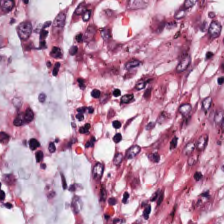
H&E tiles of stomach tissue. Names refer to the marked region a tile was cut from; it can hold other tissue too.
Tissue class: tumor epithelium.
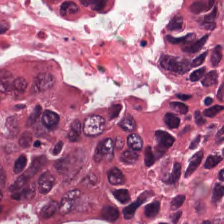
Tissue class: tumor epithelium.
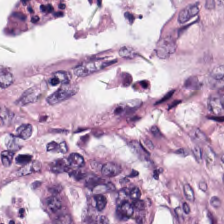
Tissue class: tumor epithelium.
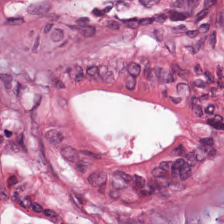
Tissue class: tumor epithelium.
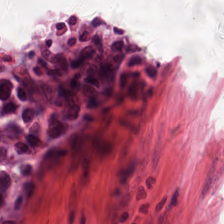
Tissue class: muscle.
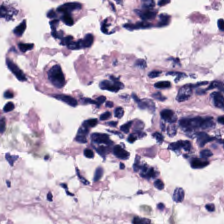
Tissue class: debris.
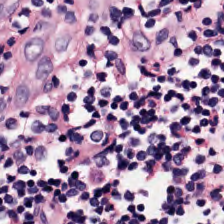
Tissue class: lymphocyte aggregate.
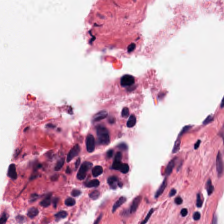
Tissue class: debris.